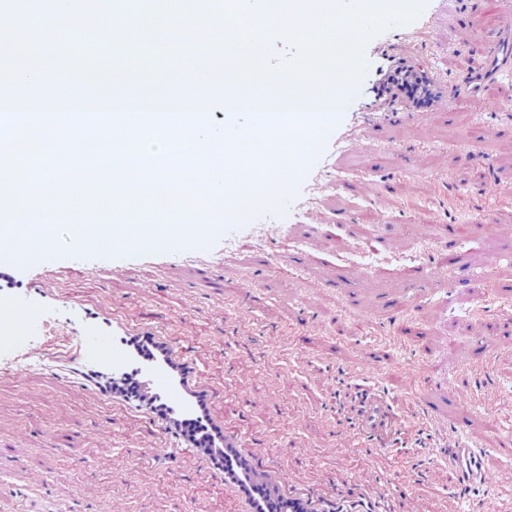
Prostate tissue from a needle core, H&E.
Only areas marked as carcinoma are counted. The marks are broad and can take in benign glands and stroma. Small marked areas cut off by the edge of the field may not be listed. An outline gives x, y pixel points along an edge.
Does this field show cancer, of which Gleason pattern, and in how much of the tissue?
No carcinoma. Benign prostate.